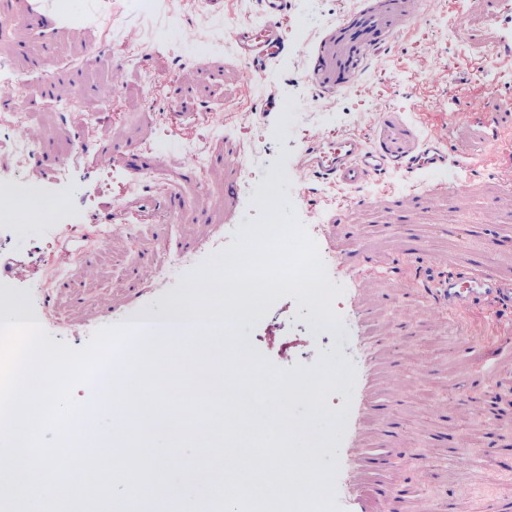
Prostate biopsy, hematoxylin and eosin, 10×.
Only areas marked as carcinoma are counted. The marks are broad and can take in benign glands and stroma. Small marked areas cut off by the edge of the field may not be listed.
No carcinoma. Benign prostate.